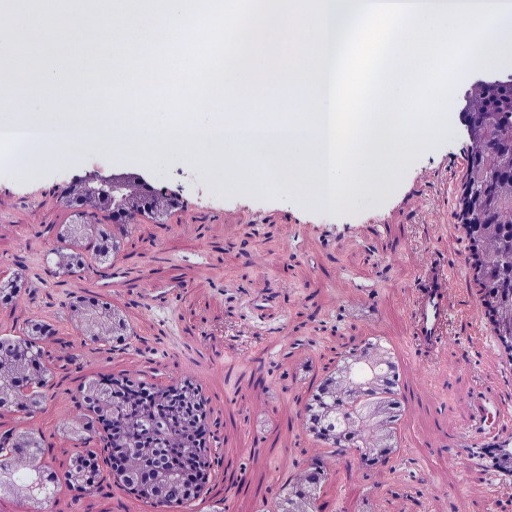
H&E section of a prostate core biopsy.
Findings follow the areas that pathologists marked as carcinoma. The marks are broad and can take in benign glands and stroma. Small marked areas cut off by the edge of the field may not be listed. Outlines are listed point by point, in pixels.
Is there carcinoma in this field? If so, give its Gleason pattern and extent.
Yes: adenocarcinoma of the prostate, Gleason pattern 4.
Pattern 4 in about 40% of the tissue.
Pattern 4:
(63, 185) (52, 200) (78, 220) (44, 229) (39, 265) (14, 261) (0, 277) (0, 511) (241, 511) (207, 503) (219, 422) (205, 392) (158, 377) (179, 354) (175, 291) (149, 284) (119, 309) (90, 283) (118, 270) (126, 224) (156, 193)
(390, 334) (374, 325) (351, 325) (333, 336) (312, 374) (312, 397) (319, 411) (293, 429) (300, 431) (303, 473) (286, 488) (248, 506) (248, 511) (319, 511) (325, 480) (335, 466) (372, 471) (397, 456) (401, 355)